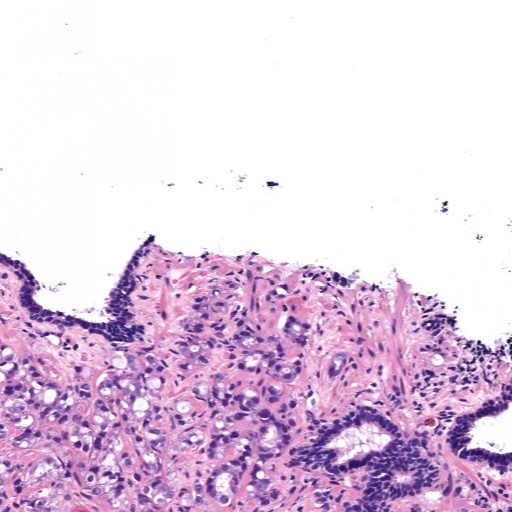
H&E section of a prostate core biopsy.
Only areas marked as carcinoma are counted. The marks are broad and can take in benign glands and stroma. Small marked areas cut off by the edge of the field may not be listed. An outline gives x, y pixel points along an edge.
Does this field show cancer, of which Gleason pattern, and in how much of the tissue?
Yes: adenocarcinoma of the prostate, Gleason pattern 4.
Pattern 4 in about 40% of the tissue.
Cribriform pattern: absent.
Pattern 4:
(305, 364) (242, 351) (245, 313) (211, 286) (152, 355) (110, 352) (97, 387) (50, 377) (0, 334) (0, 511) (265, 510) (277, 454) (292, 445) (278, 408)